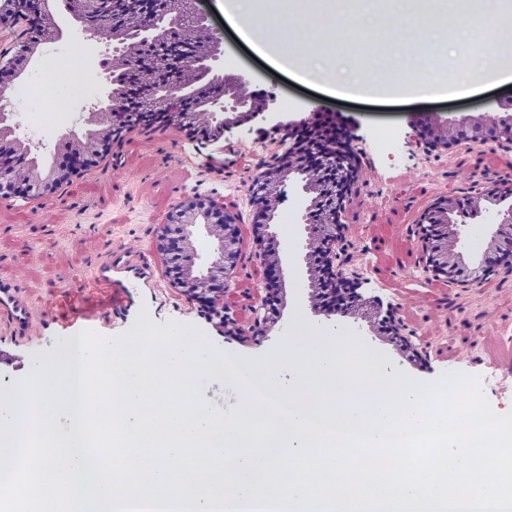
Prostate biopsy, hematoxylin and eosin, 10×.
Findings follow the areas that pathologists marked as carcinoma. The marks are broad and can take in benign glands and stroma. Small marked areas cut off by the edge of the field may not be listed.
No carcinoma. Benign prostate.